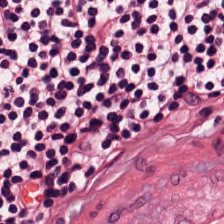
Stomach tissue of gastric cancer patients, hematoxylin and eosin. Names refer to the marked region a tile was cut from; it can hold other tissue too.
Tissue class: lymphocyte aggregate.
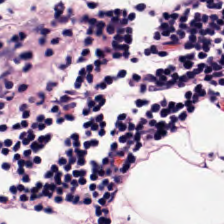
Tissue class: lymphocyte aggregate.